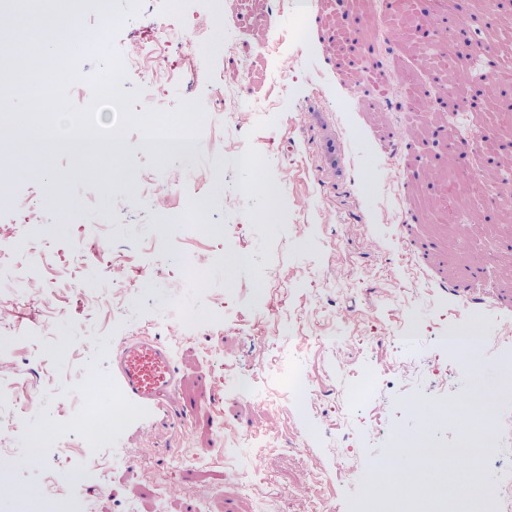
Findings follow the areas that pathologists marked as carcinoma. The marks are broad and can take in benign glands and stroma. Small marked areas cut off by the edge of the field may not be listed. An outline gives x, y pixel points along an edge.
Prostate needle biopsy, H&E, 10×.
Benign prostatic tissue; no carcinoma.